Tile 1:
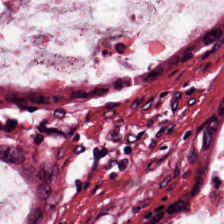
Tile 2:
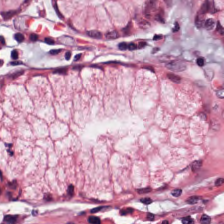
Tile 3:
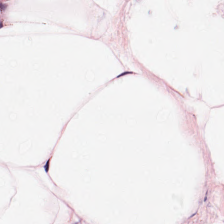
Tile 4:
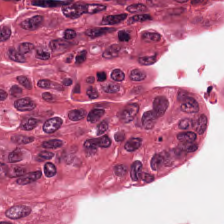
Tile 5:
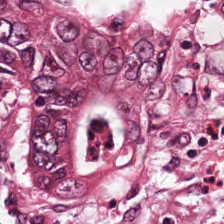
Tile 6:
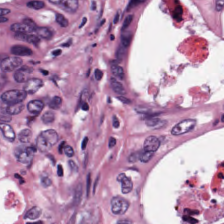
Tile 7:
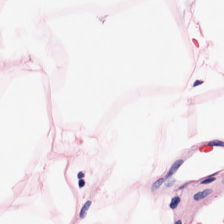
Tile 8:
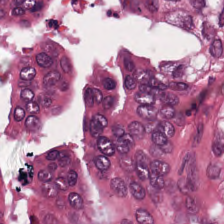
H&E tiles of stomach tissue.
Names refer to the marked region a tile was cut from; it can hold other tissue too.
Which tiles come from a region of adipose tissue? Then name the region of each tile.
Tiles 3 and 7.
Tile 1: muscle.
Tile 2: normal mucosa.
Tile 3: adipose tissue.
Tile 4: tumor epithelium.
Tile 5: tumor epithelium.
Tile 6: tumor epithelium.
Tile 7: adipose tissue.
Tile 8: tumor epithelium.